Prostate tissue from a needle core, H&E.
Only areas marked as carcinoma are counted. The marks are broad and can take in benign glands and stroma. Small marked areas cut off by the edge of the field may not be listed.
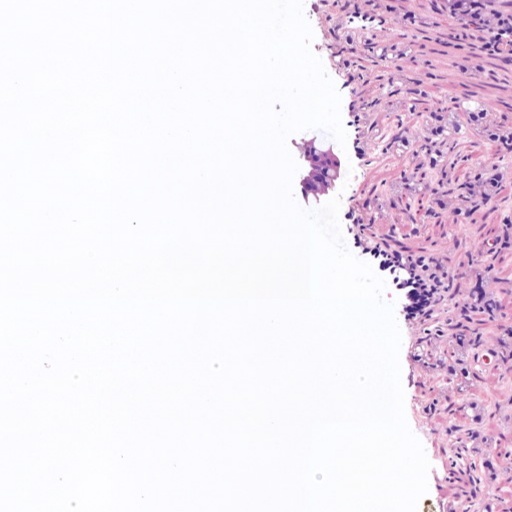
Prostatic adenocarcinoma, Gleason pattern 5 in about 15% of the tissue.